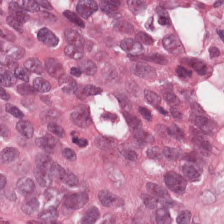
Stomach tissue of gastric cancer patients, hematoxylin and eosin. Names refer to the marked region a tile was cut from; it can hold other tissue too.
Tissue type: tumor epithelium.
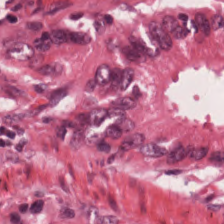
Tissue type: tumor epithelium.